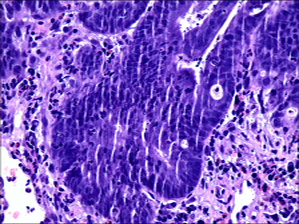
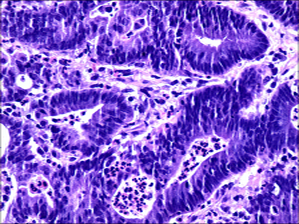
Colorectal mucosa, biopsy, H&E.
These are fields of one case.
Diagnosis: colorectal adenocarcinoma.